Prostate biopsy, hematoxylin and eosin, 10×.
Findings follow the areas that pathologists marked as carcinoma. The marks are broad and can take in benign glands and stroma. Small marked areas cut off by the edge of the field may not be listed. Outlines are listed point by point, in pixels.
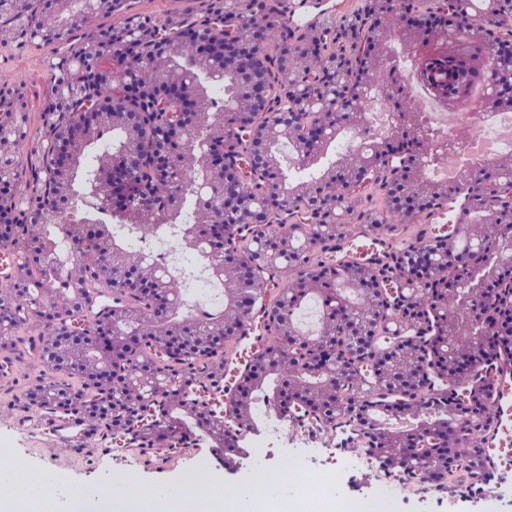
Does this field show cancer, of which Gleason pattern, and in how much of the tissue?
Yes: prostatic adenocarcinoma, Gleason pattern 4.
Pattern 4 in nearly all of the tissue.
Cribriform pattern: absent.
Pattern 4:
(0, 0) (0, 432) (89, 467) (238, 467) (281, 398) (386, 483) (495, 487) (511, 0)